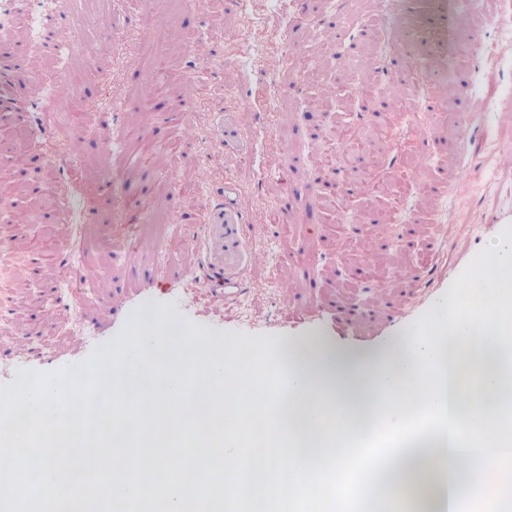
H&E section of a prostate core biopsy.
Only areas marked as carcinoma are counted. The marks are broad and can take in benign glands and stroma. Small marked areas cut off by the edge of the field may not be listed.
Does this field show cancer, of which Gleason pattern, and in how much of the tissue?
No carcinoma. Benign prostate.